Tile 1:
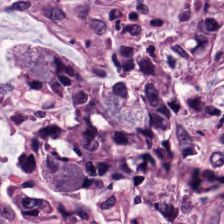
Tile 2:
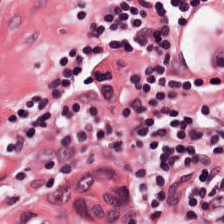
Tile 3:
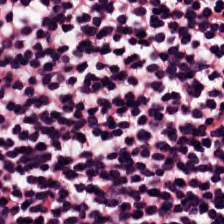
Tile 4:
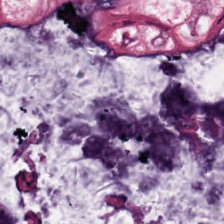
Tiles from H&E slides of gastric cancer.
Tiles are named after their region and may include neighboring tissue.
Tile 1: tumor epithelium.
Tile 2: lymphocyte aggregate.
Tile 3: lymphocyte aggregate.
Tile 4: mucin.